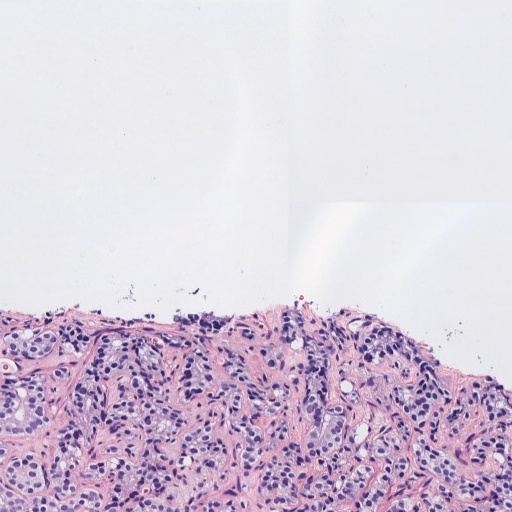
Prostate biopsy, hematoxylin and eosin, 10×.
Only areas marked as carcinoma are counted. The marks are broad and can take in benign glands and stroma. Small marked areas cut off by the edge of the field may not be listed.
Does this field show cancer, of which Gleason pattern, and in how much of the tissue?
Yes: adenocarcinoma, Gleason pattern 4.
Pattern 4 in about 90% of the tissue.